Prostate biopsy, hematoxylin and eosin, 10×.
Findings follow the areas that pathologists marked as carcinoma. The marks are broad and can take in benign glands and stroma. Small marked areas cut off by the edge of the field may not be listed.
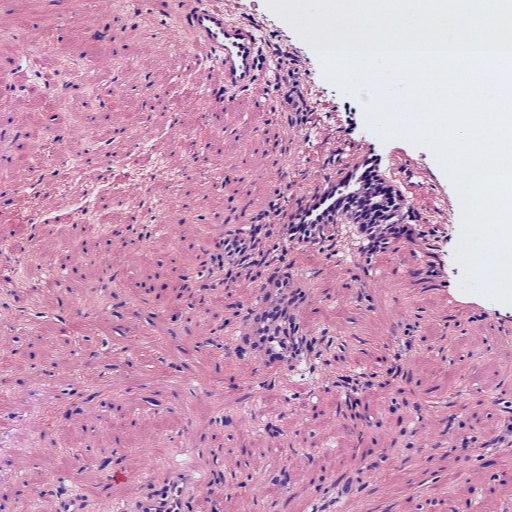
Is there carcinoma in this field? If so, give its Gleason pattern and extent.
No carcinoma. Benign prostate.